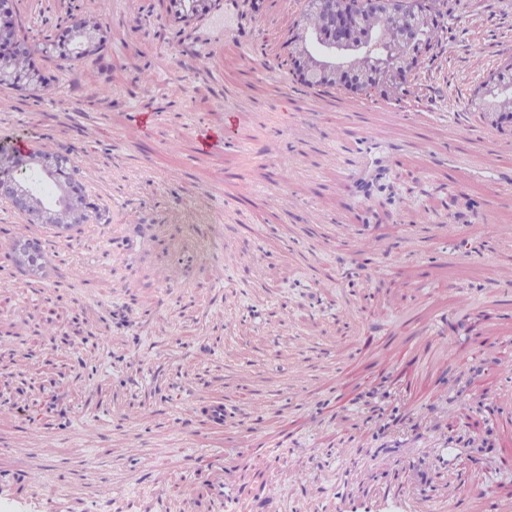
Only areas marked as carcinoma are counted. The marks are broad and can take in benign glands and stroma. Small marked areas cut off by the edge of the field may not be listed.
H&E section of a prostate core biopsy.
Diagnosis: adenocarcinoma of the prostate
Gleason pattern 3: about 15% of the tissue